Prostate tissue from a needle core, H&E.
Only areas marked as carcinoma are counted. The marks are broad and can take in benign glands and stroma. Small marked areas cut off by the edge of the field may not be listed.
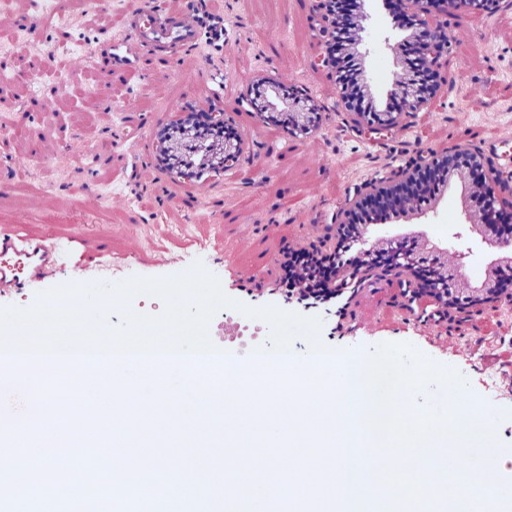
No carcinoma. Benign prostate.